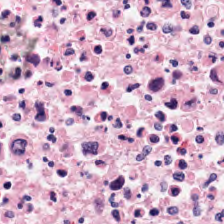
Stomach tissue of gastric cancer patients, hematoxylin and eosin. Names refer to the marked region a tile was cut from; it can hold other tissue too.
Tissue type: debris.
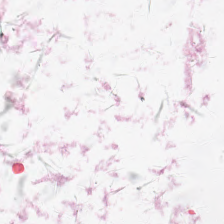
Tissue type: mucus.